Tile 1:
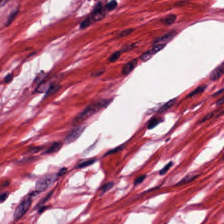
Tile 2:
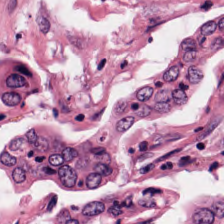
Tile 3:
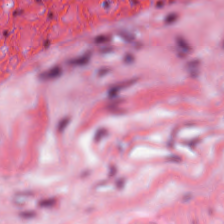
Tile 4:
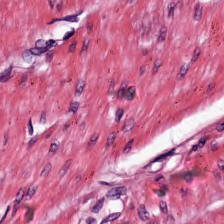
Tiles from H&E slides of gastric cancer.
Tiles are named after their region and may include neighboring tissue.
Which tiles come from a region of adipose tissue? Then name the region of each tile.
None of them.
Tile 1: muscle.
Tile 2: tumor epithelium.
Tile 3: stroma.
Tile 4: muscle.